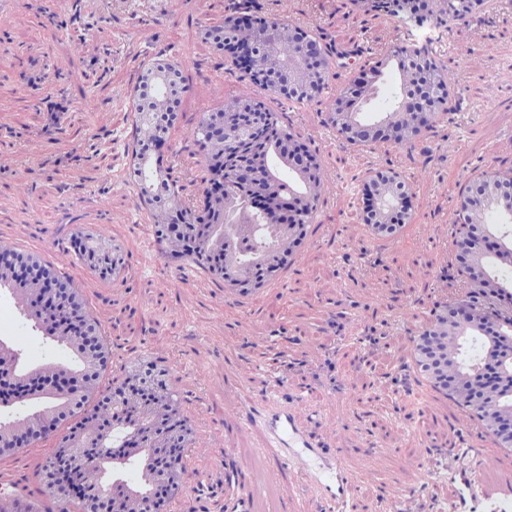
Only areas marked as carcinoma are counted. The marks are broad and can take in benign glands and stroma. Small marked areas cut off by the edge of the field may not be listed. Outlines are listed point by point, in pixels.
Prostate biopsy, hematoxylin and eosin, 10×.
Adenocarcinoma of the prostate, Gleason pattern 4 in about 50% of the tissue.
Pattern 4:
(479, 0) (208, 0) (218, 14) (205, 23) (209, 52) (242, 89) (191, 117) (199, 209) (179, 159) (185, 78) (155, 54) (132, 65) (121, 83) (121, 162) (154, 224) (148, 238) (128, 244) (86, 226) (67, 231) (57, 252) (25, 252) (0, 226) (0, 291) (34, 333) (67, 350) (66, 360) (25, 365) (24, 351) (0, 336) (0, 409) (12, 410) (0, 419) (0, 511) (163, 511) (179, 493) (191, 423) (155, 368) (199, 286) (270, 284) (332, 197) (354, 208) (366, 237) (391, 247) (411, 195) (453, 176) (471, 177) (454, 203) (461, 247) (420, 303) (420, 355) (444, 400) (511, 446) (511, 283) (501, 280) (511, 270) (511, 162) (445, 167) (423, 154) (423, 131) (446, 106) (444, 34)